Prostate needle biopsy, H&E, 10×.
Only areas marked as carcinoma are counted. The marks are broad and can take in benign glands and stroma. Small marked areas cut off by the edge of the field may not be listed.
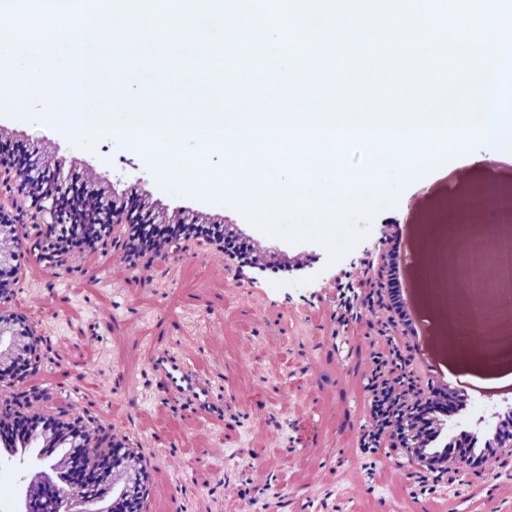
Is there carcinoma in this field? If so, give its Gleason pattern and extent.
Benign prostatic tissue; no carcinoma.